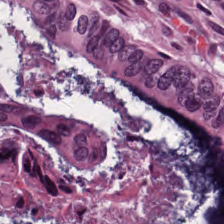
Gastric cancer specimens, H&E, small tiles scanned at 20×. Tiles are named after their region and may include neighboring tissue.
Region of tumor epithelium.
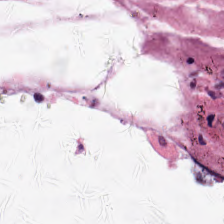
Region of adipose tissue.